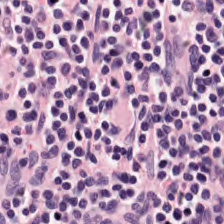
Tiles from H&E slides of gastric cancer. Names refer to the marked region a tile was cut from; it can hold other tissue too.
Lymphocyte aggregate.
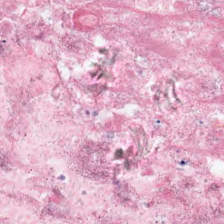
Debris.
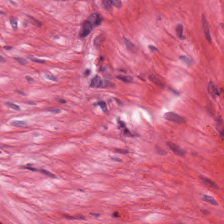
Smooth muscle.
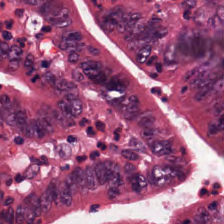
Tumor epithelium.